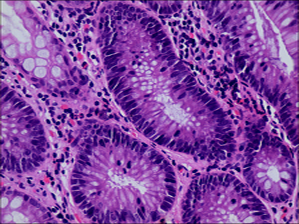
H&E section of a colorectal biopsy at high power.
The findings are those of low-grade dysplasia (intraepithelial neoplasia).